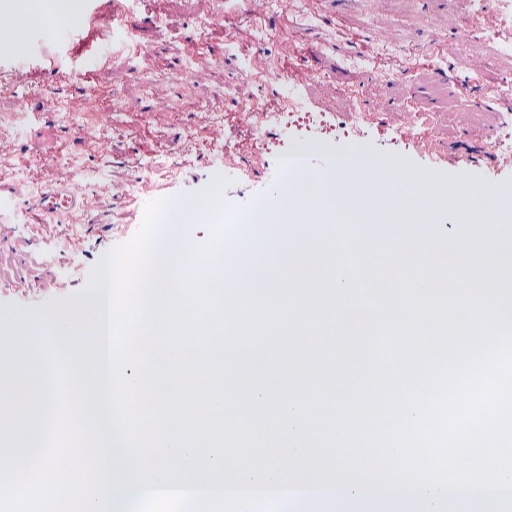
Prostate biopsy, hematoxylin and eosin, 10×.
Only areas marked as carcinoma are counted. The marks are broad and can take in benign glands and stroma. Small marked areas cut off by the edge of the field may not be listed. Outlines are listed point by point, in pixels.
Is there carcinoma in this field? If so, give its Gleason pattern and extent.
No carcinoma. Benign prostate.